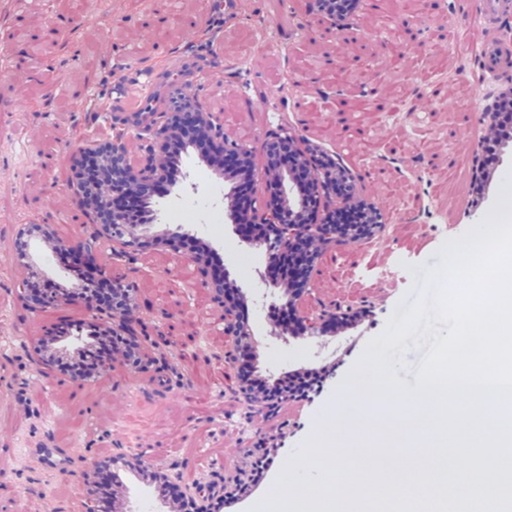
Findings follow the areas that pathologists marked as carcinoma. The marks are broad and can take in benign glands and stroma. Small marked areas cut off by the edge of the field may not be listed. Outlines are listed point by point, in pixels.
Prostate tissue from a needle core, H&E.
No carcinoma. Benign prostate.